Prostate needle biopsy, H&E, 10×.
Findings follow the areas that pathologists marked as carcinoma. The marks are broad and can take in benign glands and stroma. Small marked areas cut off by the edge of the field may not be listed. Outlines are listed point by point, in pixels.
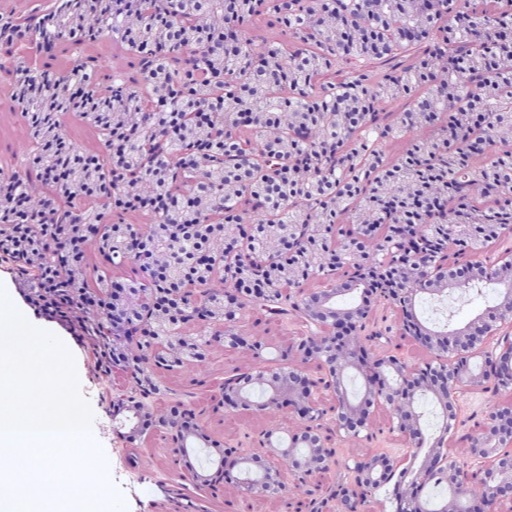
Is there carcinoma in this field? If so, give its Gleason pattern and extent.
Yes: adenocarcinoma, Gleason pattern 4.
Pattern 4 in about 70% of the tissue.
Pattern 4:
0,47 0,275 96,381 211,373 334,273 511,243 511,0 60,0
511,323 454,371 452,395 479,406 432,479 432,511 511,511